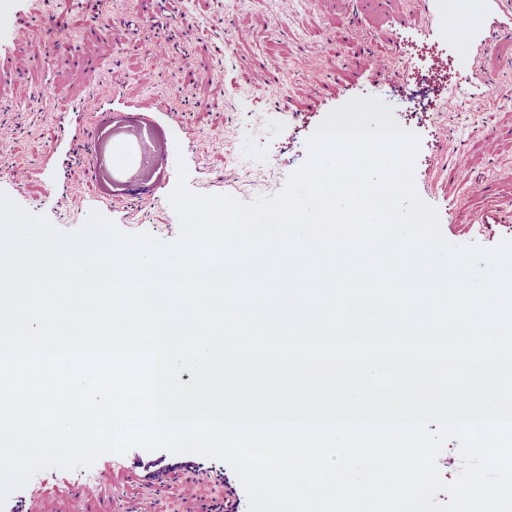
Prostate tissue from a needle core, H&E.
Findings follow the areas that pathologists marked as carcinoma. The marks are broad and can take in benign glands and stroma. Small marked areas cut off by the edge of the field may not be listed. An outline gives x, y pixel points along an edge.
Benign prostatic tissue; no carcinoma.